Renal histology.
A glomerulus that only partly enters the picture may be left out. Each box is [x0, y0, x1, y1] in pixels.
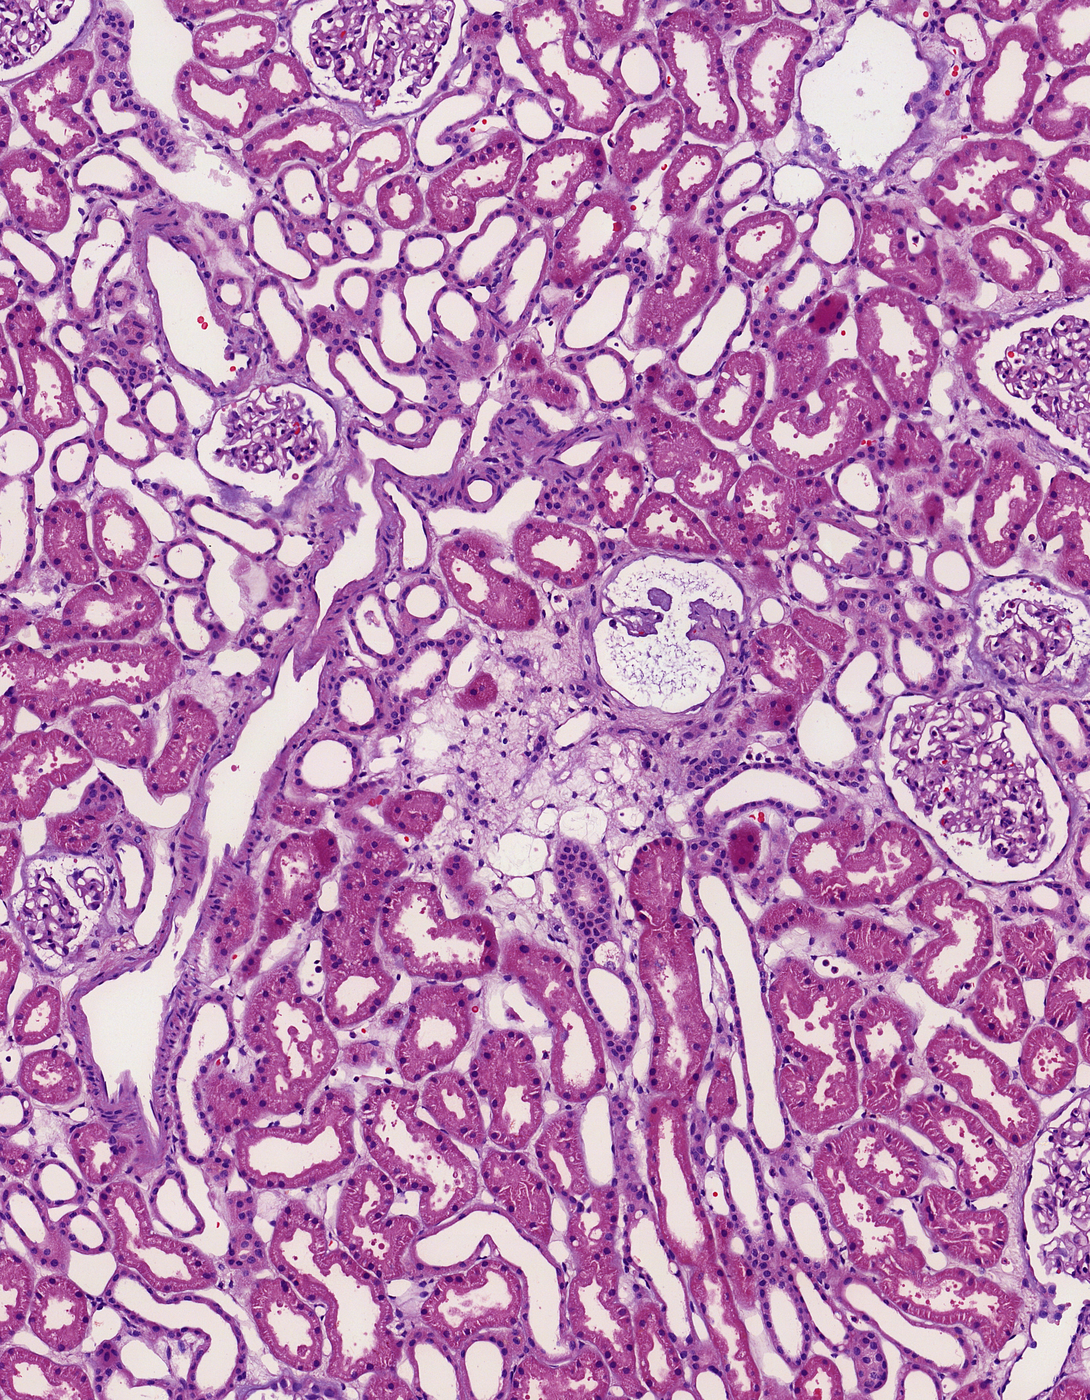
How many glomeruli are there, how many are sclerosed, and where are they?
5 glomeruli, none sclerosed.
Normal:
- [9, 850, 118, 974]
- [197, 376, 348, 509]
- [283, 0, 469, 118] (cut by the edge)
- [876, 684, 1080, 896]
- [963, 574, 1089, 690] (cut by the edge)